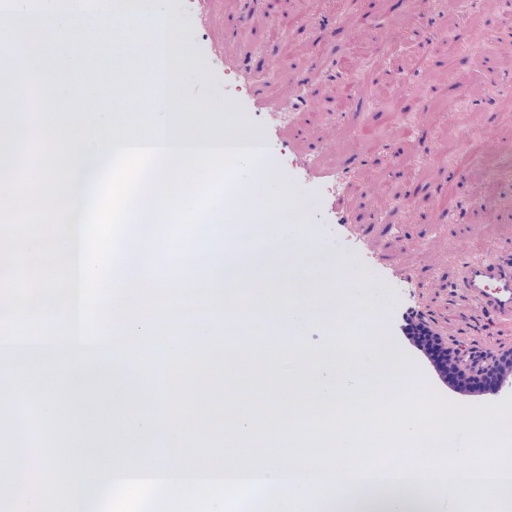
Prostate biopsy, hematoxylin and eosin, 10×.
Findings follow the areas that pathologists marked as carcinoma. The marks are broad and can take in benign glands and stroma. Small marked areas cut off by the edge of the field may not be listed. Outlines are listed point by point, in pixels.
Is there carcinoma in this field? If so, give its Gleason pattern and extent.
No carcinoma. Benign prostate.